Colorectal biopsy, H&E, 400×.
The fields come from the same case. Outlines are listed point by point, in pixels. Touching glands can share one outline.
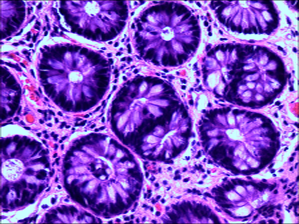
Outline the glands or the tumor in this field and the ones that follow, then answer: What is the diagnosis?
Glands in the picture above:
22,0 0,0 0,39 9,39 21,32 20,24 24,17 24,3
0,66 0,126 10,123 20,112 20,87 8,70
39,142 18,135 0,137 0,211 25,207 47,186 48,151
42,48 40,82 46,94 63,110 86,110 107,90 111,59 67,43
44,223 101,223 98,218 94,217 89,213 81,212 72,206 61,205 53,210 48,210 46,213
60,0 59,10 67,26 91,40 115,37 127,20 124,0
91,133 74,141 63,155 67,196 86,209 111,217 125,212 139,197 142,173 133,156 116,140
137,75 110,104 111,128 141,157 171,163 193,135 187,106 170,83
156,0 135,18 138,53 156,65 174,66 188,61 195,53 199,39 198,16 176,0
162,216 163,223 220,223 207,206 184,200 166,207
203,110 200,137 208,162 235,174 250,174 272,161 278,150 278,131 269,118 228,107
203,58 206,88 221,101 251,108 271,103 289,77 281,59 258,45 221,44
210,7 218,19 227,28 238,32 269,33 278,23 276,10 271,0 211,0
211,190 215,202 237,220 259,220 272,214 275,184 269,184 264,179 224,178 220,185
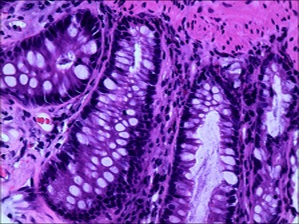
Glands in the picture above:
100,21 89,10 79,9 0,52 0,98 60,104 83,91 100,54
141,19 127,16 118,23 91,99 40,180 45,202 67,221 88,221 95,210 113,207 118,193 135,191 132,173 152,128 160,69 158,34
211,64 185,102 159,223 231,223 240,100
275,53 261,64 253,104 257,176 248,223 291,223 298,213 298,72
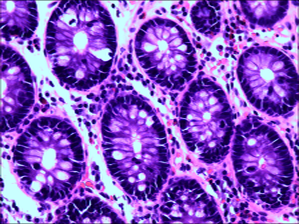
Glands in the picture above:
0,0 0,36 7,40 18,36 30,37 36,26 37,18 34,0
0,45 0,131 13,127 32,106 33,89 23,58 11,48
40,117 29,124 28,132 22,133 12,148 13,158 20,164 18,174 33,198 69,197 68,191 84,168 80,139 67,123
61,0 47,25 46,48 53,73 66,88 88,88 105,78 111,66 113,23 98,0
59,222 123,223 111,208 97,197 74,199 68,205 67,211
120,96 108,102 102,118 104,156 112,176 128,193 154,199 169,168 164,129 140,95
152,19 136,34 136,55 142,69 162,85 178,88 192,77 194,49 176,23 161,18
169,180 163,192 165,203 160,208 163,223 222,223 212,197 195,180
199,76 186,91 179,114 188,148 205,162 222,159 231,148 235,174 244,192 271,207 286,204 292,163 283,141 254,116 247,116 234,129 235,114 223,91
199,0 191,10 191,19 196,28 206,36 211,37 219,29 220,10 218,3 221,0
249,48 240,56 237,68 248,100 269,114 285,113 298,102 298,75 291,61 271,47
240,0 246,18 269,30 287,10 288,0
Bland colorectal crypts without dysplasia.